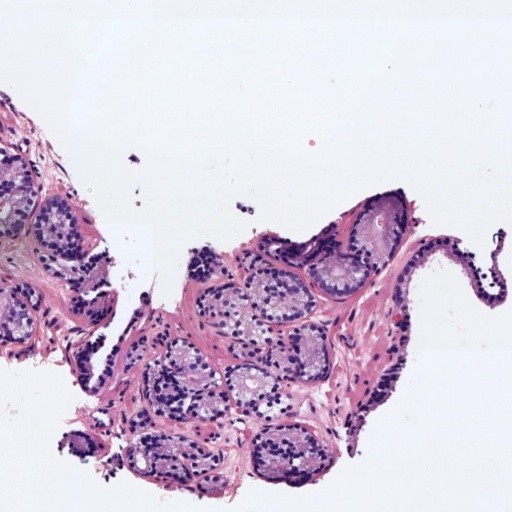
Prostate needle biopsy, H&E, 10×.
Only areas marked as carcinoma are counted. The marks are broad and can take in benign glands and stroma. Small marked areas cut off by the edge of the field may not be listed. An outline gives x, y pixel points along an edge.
Diagnosis: prostatic adenocarcinoma
Gleason pattern 4: about 10% of the tissue
Cribriform pattern: absent.
Pattern 4:
0,147 0,244 4,244 24,231 38,199 25,160
172,337 143,374 150,409 158,418 175,423 220,421 229,415 231,404 221,379 214,373 217,370 189,337 182,334
261,430 249,444 251,469 271,482 284,485 306,483 317,475 327,460 326,450 311,432 295,423 279,423